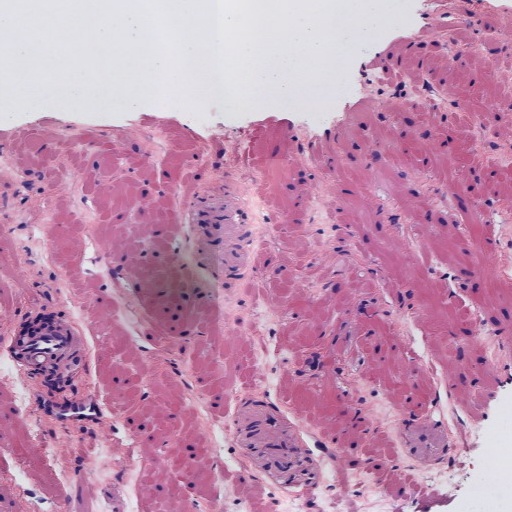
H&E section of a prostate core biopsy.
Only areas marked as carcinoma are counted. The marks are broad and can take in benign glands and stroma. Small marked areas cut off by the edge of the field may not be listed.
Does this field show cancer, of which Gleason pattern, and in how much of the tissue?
Benign prostatic tissue; no carcinoma.